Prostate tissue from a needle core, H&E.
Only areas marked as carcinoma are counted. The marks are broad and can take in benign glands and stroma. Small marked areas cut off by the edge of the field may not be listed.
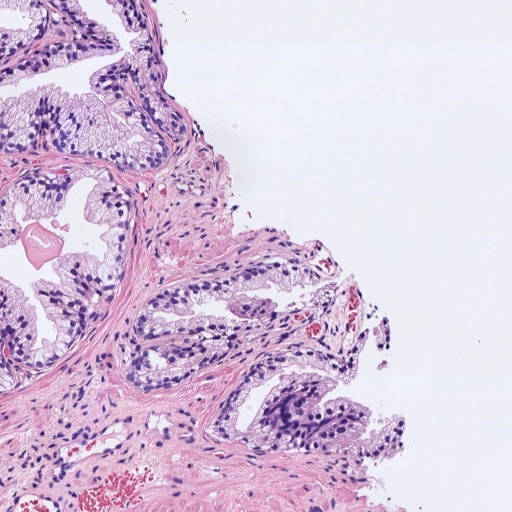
Benign prostatic tissue; no carcinoma.